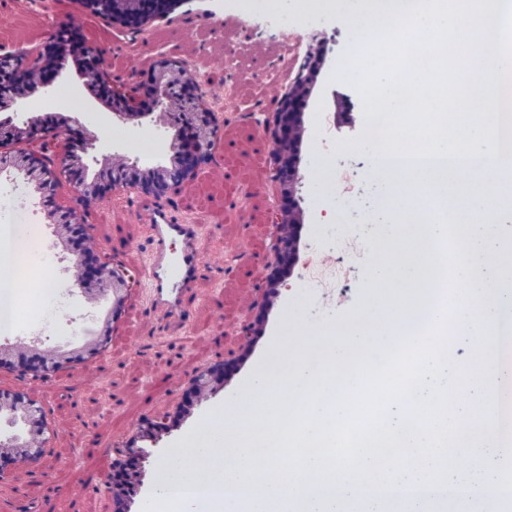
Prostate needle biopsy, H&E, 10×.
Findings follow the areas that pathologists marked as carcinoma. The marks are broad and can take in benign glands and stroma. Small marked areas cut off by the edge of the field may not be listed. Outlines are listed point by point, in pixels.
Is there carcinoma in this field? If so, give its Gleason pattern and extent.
Benign prostatic tissue; no carcinoma.